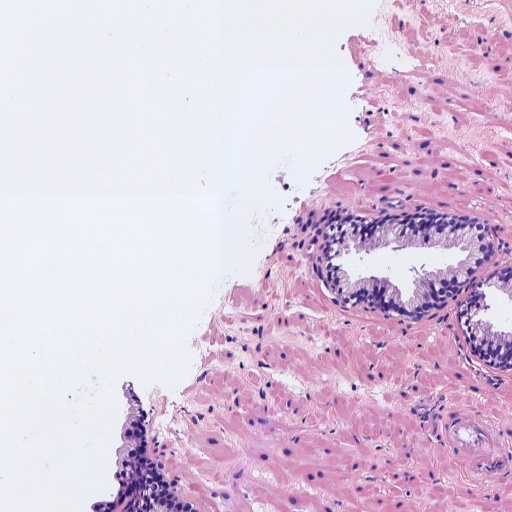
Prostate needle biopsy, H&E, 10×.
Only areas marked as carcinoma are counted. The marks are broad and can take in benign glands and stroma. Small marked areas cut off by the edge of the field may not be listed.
No carcinoma. Benign prostate.